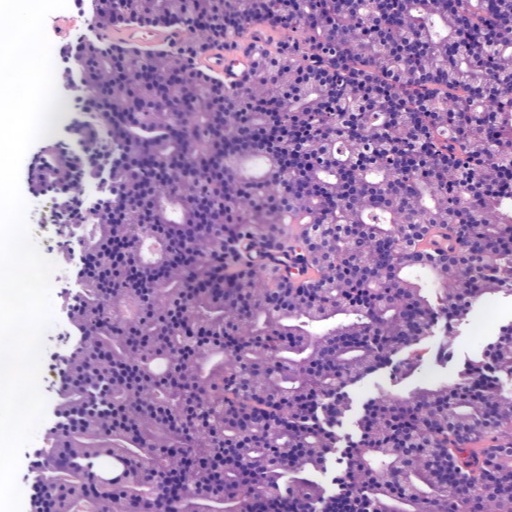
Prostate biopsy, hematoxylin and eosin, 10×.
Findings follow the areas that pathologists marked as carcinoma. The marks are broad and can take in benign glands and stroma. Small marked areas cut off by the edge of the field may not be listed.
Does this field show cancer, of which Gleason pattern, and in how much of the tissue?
Yes: prostatic adenocarcinoma, Gleason pattern 4.
Pattern 4 in about 85% of the tissue.
There is a cribriform component.